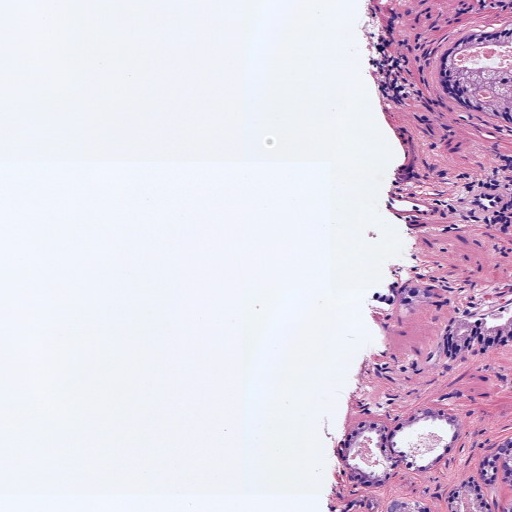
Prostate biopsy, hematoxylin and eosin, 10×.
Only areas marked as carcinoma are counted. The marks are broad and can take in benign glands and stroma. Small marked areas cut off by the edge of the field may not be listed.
Diagnosis: adenocarcinoma
Gleason pattern 3: about 10% of the tissue